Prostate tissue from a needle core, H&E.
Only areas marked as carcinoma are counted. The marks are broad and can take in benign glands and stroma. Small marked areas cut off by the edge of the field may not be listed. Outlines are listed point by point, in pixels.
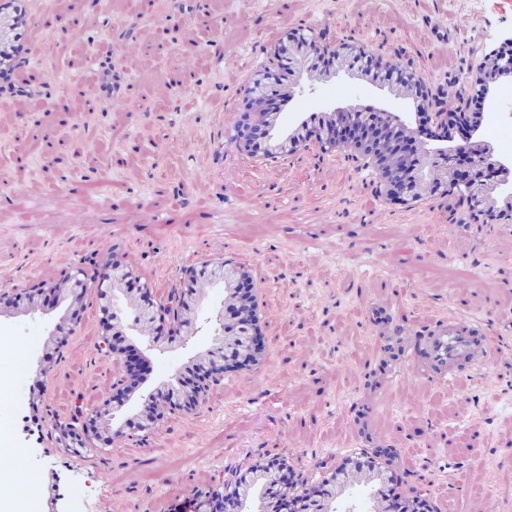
Benign prostatic tissue; no carcinoma.